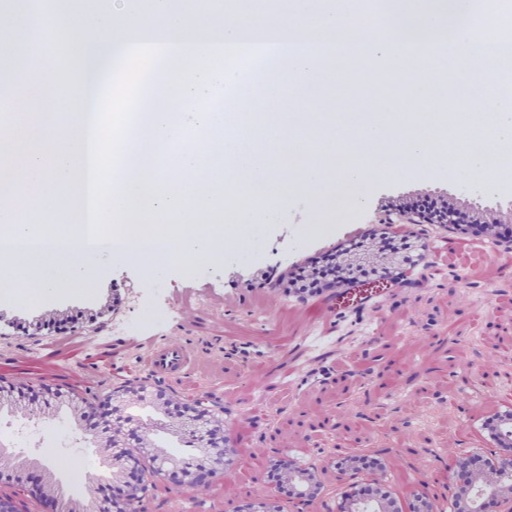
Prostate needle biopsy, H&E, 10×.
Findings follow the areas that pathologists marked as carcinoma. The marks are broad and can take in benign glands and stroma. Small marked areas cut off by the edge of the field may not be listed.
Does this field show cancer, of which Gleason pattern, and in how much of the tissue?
Yes: adenocarcinoma, Gleason pattern 3.
Pattern 3 in about 10% of the tissue.